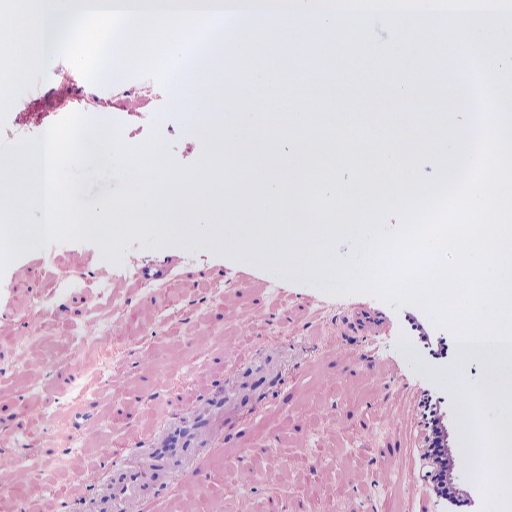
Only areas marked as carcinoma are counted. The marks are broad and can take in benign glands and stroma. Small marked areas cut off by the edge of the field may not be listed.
Prostate biopsy, hematoxylin and eosin, 10×.
Benign prostatic tissue; no carcinoma.